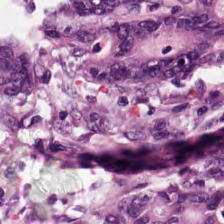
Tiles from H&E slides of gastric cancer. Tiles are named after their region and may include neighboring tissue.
Tissue type: tumor epithelium.
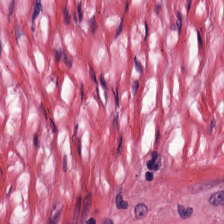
Tissue type: smooth muscle.